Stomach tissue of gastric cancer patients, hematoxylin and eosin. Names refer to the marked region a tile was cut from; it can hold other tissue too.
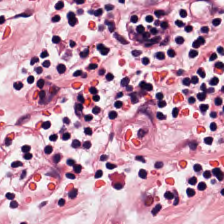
Tissue class: lymphocyte aggregate.
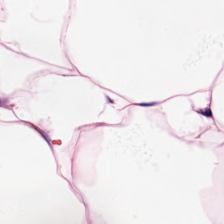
Tissue class: adipose tissue.